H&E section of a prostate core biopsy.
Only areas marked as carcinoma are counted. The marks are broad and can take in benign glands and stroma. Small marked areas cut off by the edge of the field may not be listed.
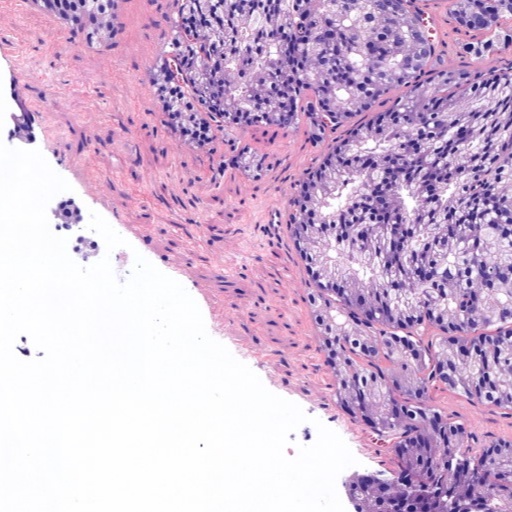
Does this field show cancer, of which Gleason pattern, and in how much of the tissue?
Yes: adenocarcinoma, Gleason pattern 4.
Pattern 4 in about 60% of the tissue.
Cribriform pattern: absent.